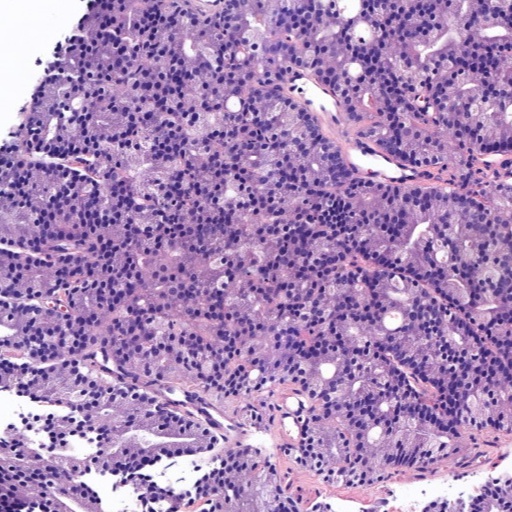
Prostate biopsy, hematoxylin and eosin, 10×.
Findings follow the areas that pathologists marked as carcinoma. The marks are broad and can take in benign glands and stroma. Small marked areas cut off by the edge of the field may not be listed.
Diagnosis: adenocarcinoma of the prostate
Gleason pattern 4: about 80% of the tissue
Cribriform glands are present.